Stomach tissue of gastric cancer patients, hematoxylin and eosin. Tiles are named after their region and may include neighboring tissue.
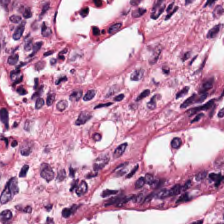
Tissue type: tumor epithelium.
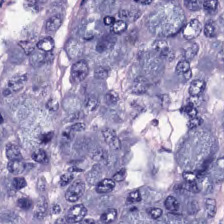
Tissue type: tumor epithelium.
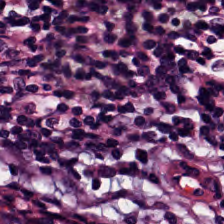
Tissue type: lymphocyte aggregate.
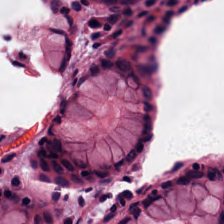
Tissue type: normal mucosa.
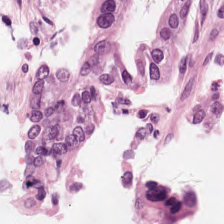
Tissue type: tumor epithelium.
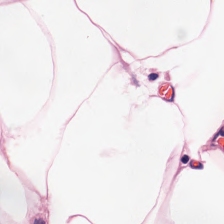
Tissue type: adipose tissue.
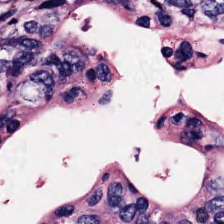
Tissue type: tumor epithelium.
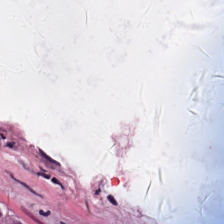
Tissue type: mucus.